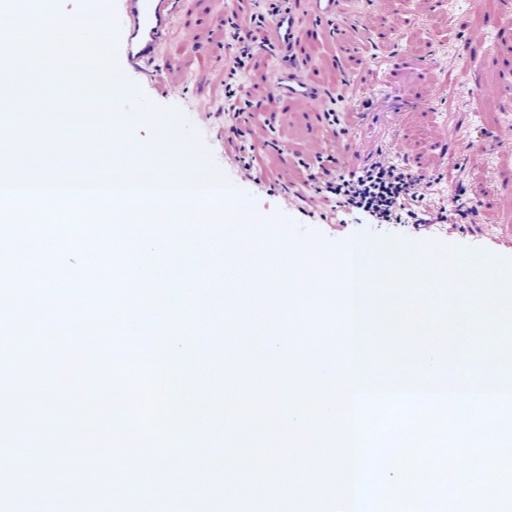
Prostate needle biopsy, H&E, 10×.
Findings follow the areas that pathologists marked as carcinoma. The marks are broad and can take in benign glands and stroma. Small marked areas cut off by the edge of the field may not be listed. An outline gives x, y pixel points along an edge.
Benign prostatic tissue; no carcinoma.